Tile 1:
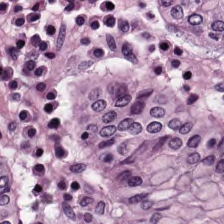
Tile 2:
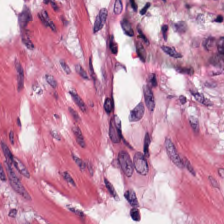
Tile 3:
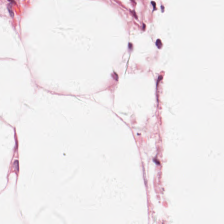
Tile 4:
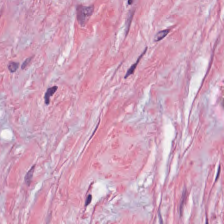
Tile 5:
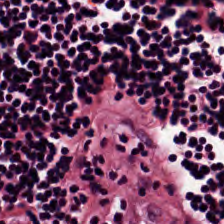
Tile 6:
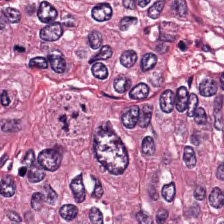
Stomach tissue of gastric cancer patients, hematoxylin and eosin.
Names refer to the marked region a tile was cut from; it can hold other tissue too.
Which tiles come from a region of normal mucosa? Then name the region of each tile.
Tile 1.
Tile 1: normal mucosa.
Tile 2: muscle.
Tile 3: adipose tissue.
Tile 4: stroma.
Tile 5: lymphocyte aggregate.
Tile 6: tumor epithelium.